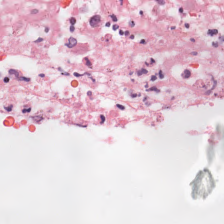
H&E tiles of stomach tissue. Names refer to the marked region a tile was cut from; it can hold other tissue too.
Region of debris.